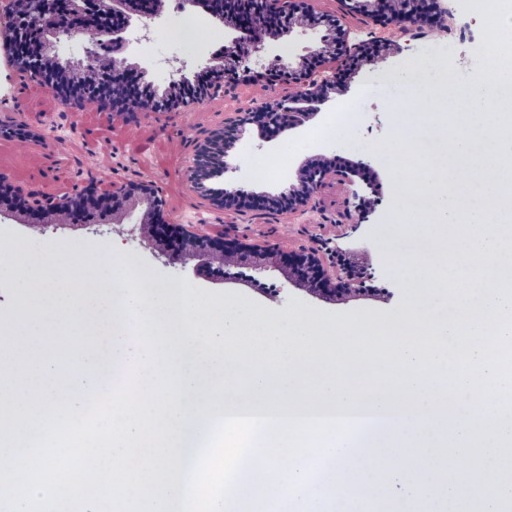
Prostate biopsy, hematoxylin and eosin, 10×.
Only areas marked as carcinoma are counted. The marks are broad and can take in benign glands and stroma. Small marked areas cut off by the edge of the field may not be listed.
No carcinoma. Benign prostate.